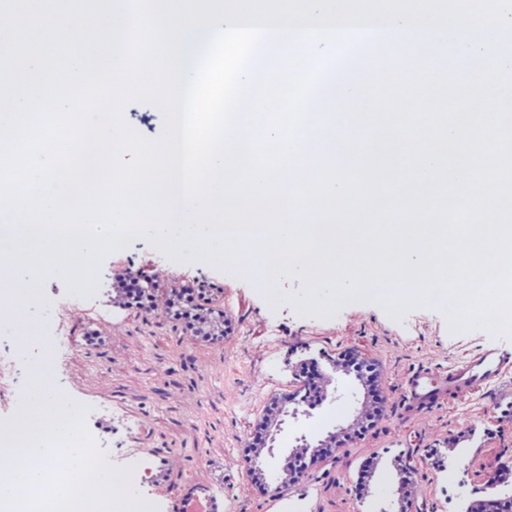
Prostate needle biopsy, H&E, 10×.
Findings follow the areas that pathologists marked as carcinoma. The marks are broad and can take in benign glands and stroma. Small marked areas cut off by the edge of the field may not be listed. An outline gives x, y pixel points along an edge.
Adenocarcinoma of the prostate, Gleason pattern 4 in about 55% of the tissue.
Pattern 4:
115,287 153,342 276,376 289,394 251,470 251,500 264,511 331,477 336,511 365,511 380,468 393,471 394,504 376,511 412,511 414,491 438,511 511,511 511,372 485,346 310,346 266,333 230,291 186,269 132,266